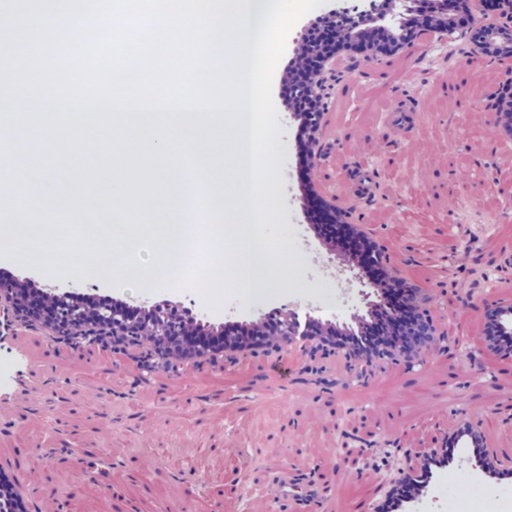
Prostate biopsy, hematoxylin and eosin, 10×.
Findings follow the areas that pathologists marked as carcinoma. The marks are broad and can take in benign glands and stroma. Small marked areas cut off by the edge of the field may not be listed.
No carcinoma. Benign prostate.